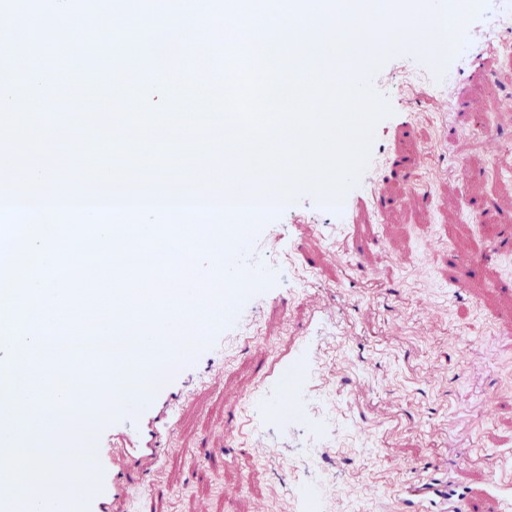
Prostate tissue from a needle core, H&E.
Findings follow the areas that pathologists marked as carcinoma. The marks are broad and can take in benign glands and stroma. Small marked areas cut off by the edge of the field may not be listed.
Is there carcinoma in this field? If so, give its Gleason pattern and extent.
Benign prostatic tissue; no carcinoma.